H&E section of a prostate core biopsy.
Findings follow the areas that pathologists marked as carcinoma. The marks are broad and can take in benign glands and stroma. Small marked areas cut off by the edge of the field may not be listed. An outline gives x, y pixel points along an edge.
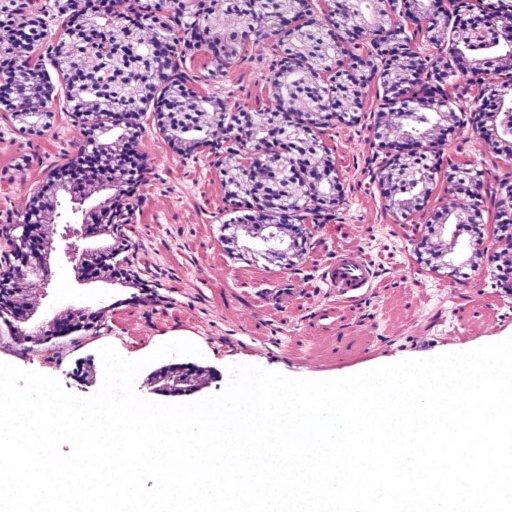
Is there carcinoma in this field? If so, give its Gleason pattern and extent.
Yes: adenocarcinoma, Gleason pattern 4.
Pattern 4 in about 55% of the tissue.
Pattern 4:
0,0 0,119 21,137 70,120 108,162 147,137 177,159 224,148 211,241 279,278 349,205 333,123 369,122 369,204 393,226 428,214 421,272 511,299 511,183 446,165 471,124 456,84 511,74 511,0